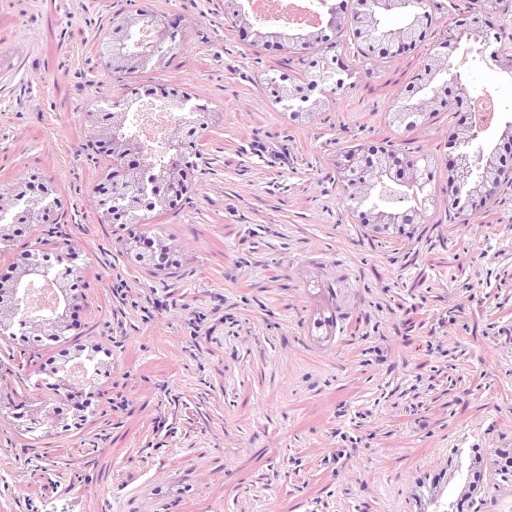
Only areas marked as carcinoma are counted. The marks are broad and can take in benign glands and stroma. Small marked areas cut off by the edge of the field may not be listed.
Prostate tissue from a needle core, H&E.
Prostatic adenocarcinoma, Gleason pattern 3 in about 90% of the tissue.